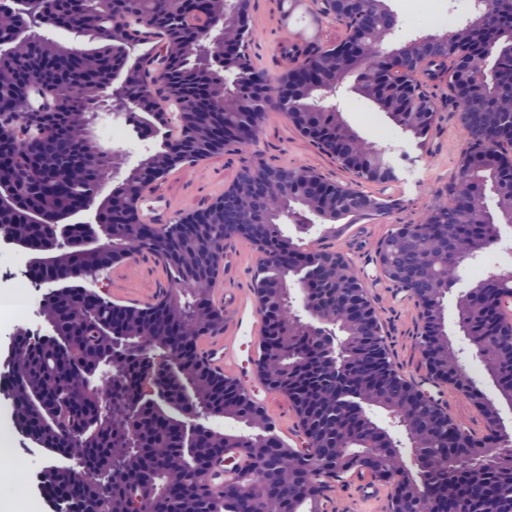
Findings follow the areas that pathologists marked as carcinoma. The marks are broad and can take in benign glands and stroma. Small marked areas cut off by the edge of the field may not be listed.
H&E section of a prostate core biopsy.
Prostatic adenocarcinoma, Gleason pattern 4 in nearly all of the tissue.
Cribriform glands are present.